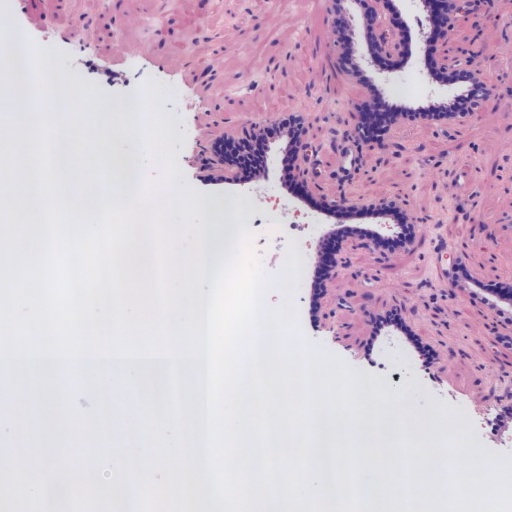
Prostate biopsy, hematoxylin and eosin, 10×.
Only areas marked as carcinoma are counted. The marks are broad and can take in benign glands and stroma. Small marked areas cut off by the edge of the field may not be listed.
No carcinoma. Benign prostate.